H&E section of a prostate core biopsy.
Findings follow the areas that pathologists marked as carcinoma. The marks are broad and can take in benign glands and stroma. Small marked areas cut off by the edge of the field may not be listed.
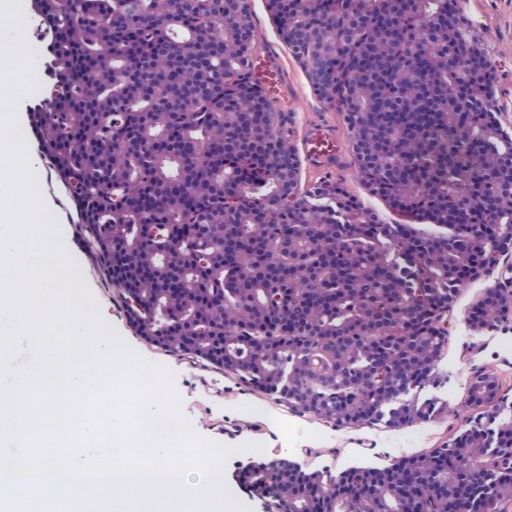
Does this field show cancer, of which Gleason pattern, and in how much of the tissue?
Yes: prostatic adenocarcinoma, Gleason pattern 4.
Pattern 4 in about 90% of the tissue.
There is a cribriform component.